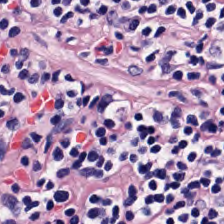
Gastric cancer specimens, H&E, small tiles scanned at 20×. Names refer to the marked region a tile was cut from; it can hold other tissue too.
Tissue type: lymphocyte aggregate.
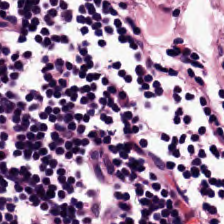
Tissue type: lymphocyte aggregate.
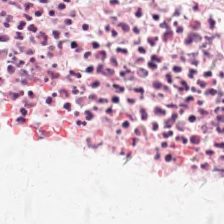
Tissue type: debris.
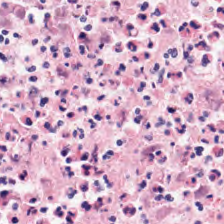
Tissue type: debris.
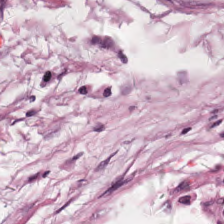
Tissue type: stroma.
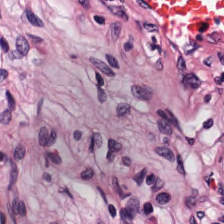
Tissue type: stroma.